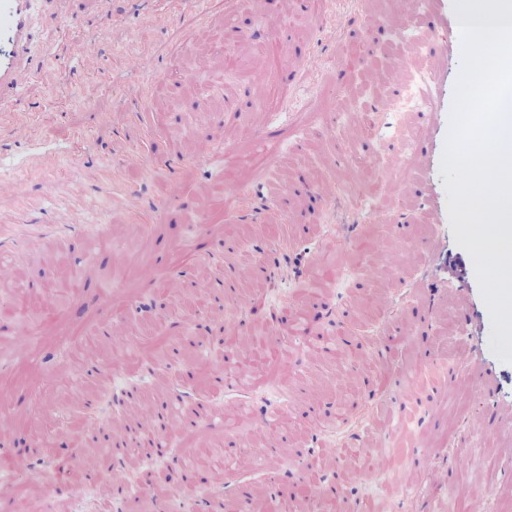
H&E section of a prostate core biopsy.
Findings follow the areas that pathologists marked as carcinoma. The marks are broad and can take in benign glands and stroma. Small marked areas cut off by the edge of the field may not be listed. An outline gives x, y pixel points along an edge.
No carcinoma. Benign prostate.